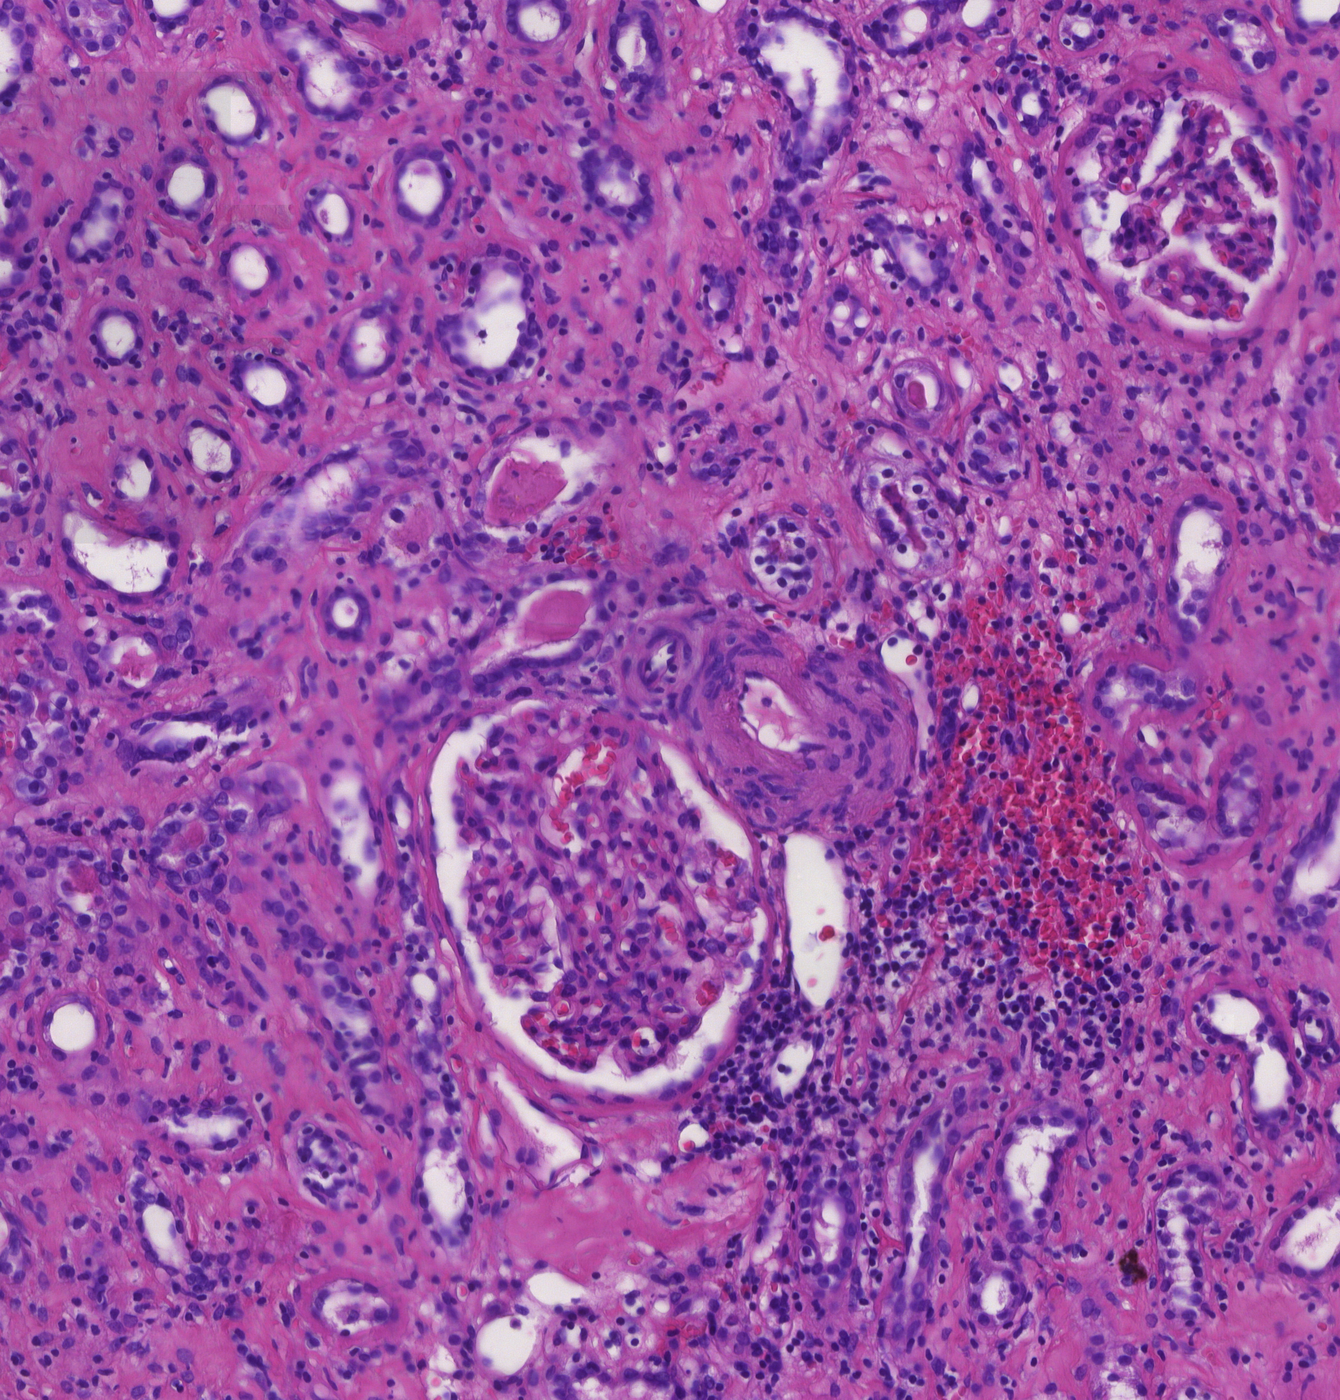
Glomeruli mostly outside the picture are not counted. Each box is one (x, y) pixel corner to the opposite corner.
Section of human kidney.
2 glomeruli, none sclerotic.
Non-sclerosed:
- (418, 697) to (779, 1104)
- (1060, 91) to (1301, 340)